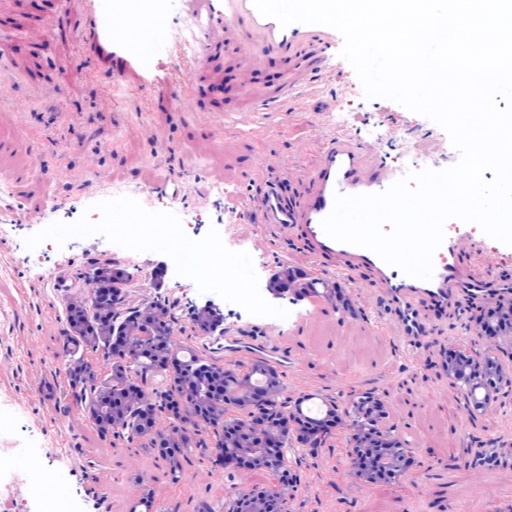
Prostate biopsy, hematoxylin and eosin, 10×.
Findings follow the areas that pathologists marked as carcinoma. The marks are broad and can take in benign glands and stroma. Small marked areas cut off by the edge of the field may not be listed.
Diagnosis: adenocarcinoma of the prostate
Gleason pattern 4: about 35% of the tissue
No cribriform glands.